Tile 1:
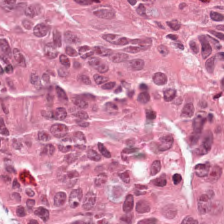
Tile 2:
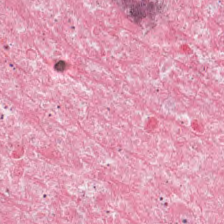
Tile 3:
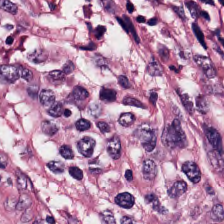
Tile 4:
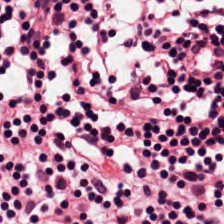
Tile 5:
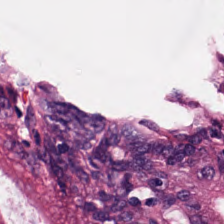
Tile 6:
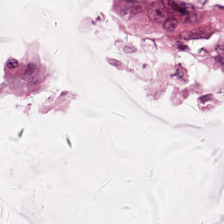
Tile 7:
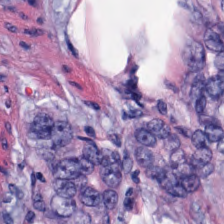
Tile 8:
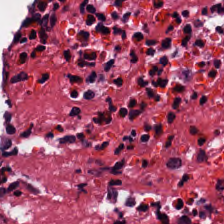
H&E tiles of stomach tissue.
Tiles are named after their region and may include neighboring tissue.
Tile 1: tumor epithelium.
Tile 2: debris.
Tile 3: tumor epithelium.
Tile 4: lymphocyte aggregate.
Tile 5: tumor epithelium.
Tile 6: mucus.
Tile 7: tumor epithelium.
Tile 8: debris.